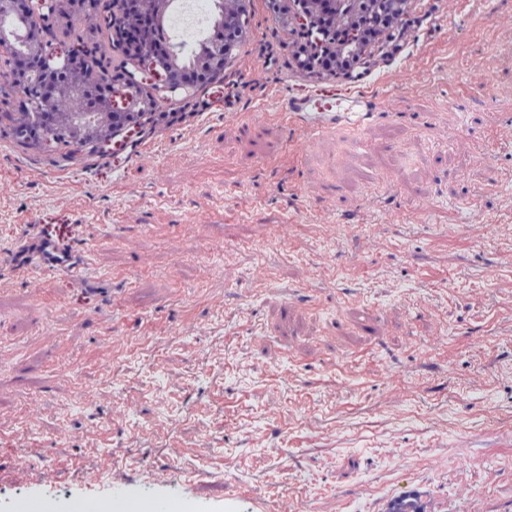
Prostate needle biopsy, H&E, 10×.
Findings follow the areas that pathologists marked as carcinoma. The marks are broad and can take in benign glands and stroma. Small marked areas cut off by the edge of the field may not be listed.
Diagnosis: prostatic adenocarcinoma
Gleason pattern 4: about 20% of the tissue
No cribriform glands.